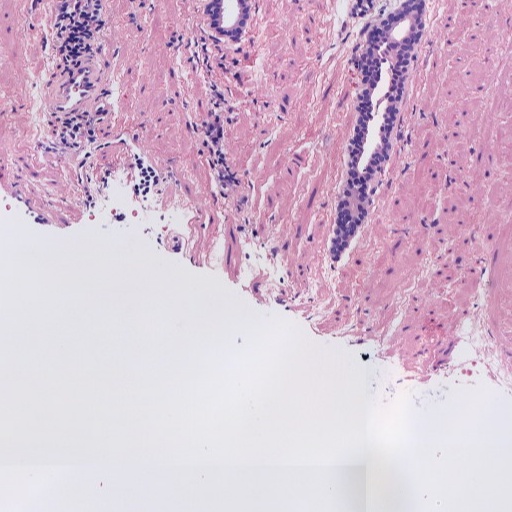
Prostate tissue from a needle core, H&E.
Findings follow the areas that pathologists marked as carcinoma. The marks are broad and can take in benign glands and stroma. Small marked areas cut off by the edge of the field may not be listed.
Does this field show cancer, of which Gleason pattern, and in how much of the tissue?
No carcinoma. Benign prostate.